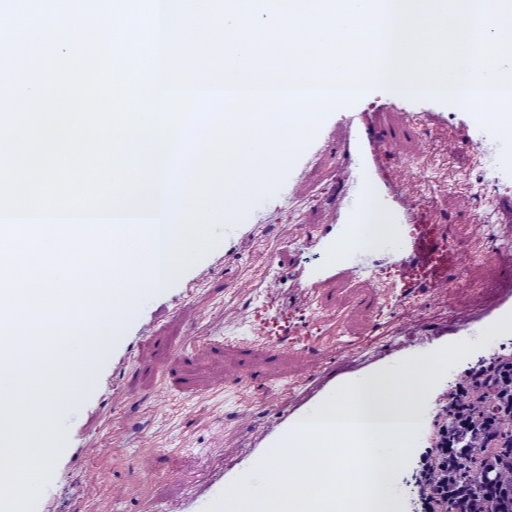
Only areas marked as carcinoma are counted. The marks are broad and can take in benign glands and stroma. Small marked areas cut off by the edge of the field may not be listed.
Prostate tissue from a needle core, H&E.
Adenocarcinoma, Gleason pattern 5 in about 10% of the tissue.